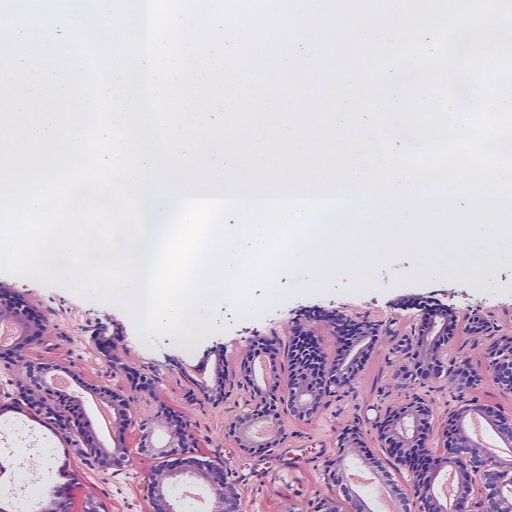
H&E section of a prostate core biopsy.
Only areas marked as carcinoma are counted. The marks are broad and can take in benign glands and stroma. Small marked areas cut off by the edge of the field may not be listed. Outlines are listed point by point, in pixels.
Diagnosis: adenocarcinoma
Gleason pattern 3: about 75% of the tissue
Pattern 3:
511,301 439,341 229,377 61,377 0,341 0,419 27,421 23,460 0,431 12,500 39,486 49,434 30,511 511,511